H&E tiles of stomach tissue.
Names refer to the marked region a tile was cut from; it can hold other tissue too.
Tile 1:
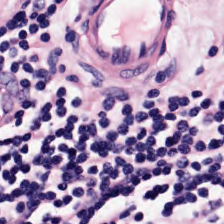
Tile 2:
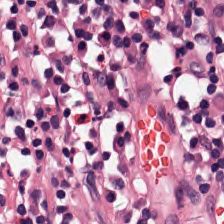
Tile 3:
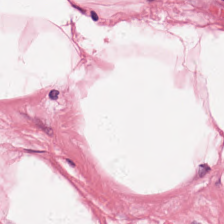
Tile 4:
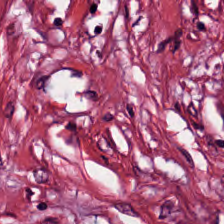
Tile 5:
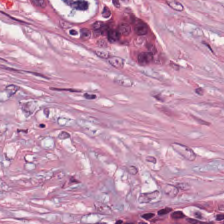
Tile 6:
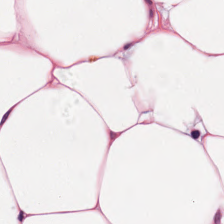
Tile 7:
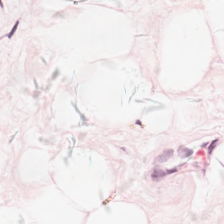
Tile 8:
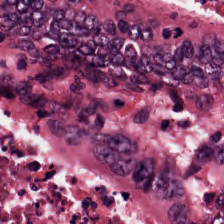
Tile 1: lymphocyte aggregate.
Tile 2: lymphocyte aggregate.
Tile 3: adipose tissue.
Tile 4: stroma.
Tile 5: stroma.
Tile 6: adipose tissue.
Tile 7: adipose tissue.
Tile 8: tumor epithelium.